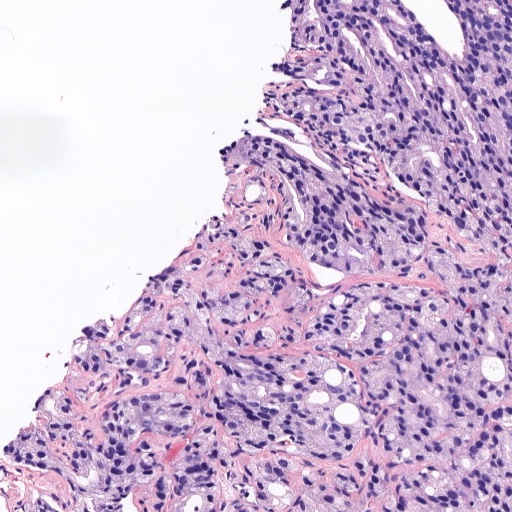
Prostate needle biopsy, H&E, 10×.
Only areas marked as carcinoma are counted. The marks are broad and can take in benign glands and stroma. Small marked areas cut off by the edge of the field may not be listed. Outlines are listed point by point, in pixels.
Diagnosis: prostatic adenocarcinoma
Gleason pattern 4: about 65% of the tissue
There is a cribriform component.
Pattern 4:
244,144 292,214 282,234 229,236 234,272 200,309 212,340 207,423 242,469 248,508 511,511 511,277 445,254 425,235 475,259 353,186
302,0 297,51 337,65 355,95 338,132 344,151 392,170 423,206 511,264 511,0 440,0 458,49 410,0